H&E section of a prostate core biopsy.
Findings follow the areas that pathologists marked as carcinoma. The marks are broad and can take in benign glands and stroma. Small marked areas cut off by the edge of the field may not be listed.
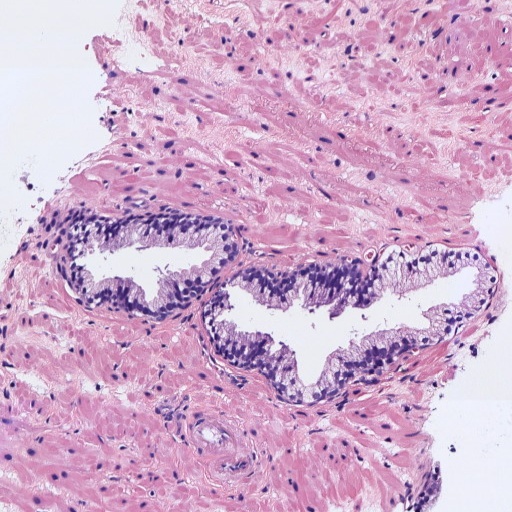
No carcinoma. Benign prostate.